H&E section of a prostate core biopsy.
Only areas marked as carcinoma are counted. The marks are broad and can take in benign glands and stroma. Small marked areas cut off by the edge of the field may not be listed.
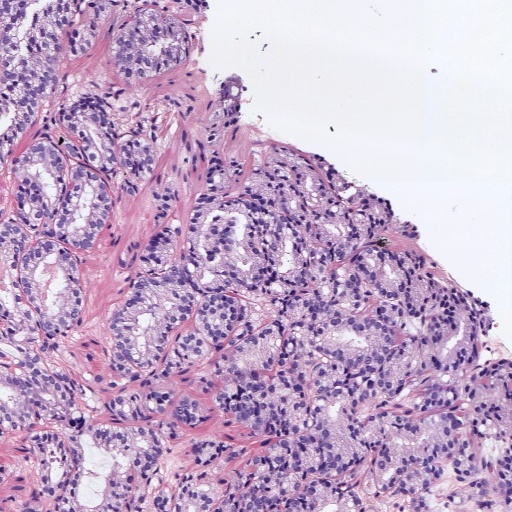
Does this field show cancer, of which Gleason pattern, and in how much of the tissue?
Yes: adenocarcinoma of the prostate, Gleason pattern 4.
Pattern 4 in about 55% of the tissue.